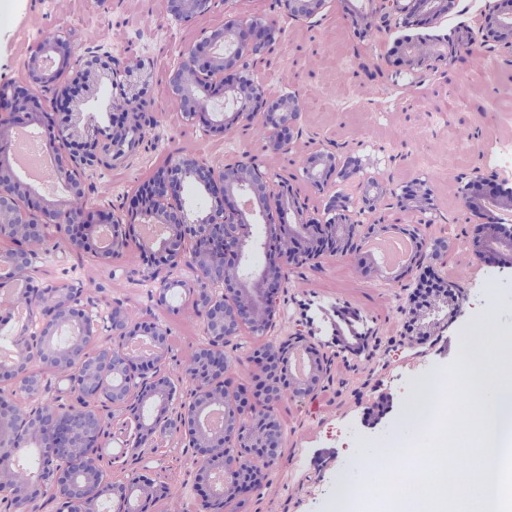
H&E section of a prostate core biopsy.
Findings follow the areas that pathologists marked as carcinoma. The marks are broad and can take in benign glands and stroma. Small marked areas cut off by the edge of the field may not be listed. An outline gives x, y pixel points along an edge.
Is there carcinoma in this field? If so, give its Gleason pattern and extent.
Yes: adenocarcinoma of the prostate, Gleason pattern 3.
Pattern 3 in nearly all of the tissue.
Pattern 3:
39,0 0,98 0,511 229,511 290,449 372,432 463,280 511,272 484,172 511,145 511,0